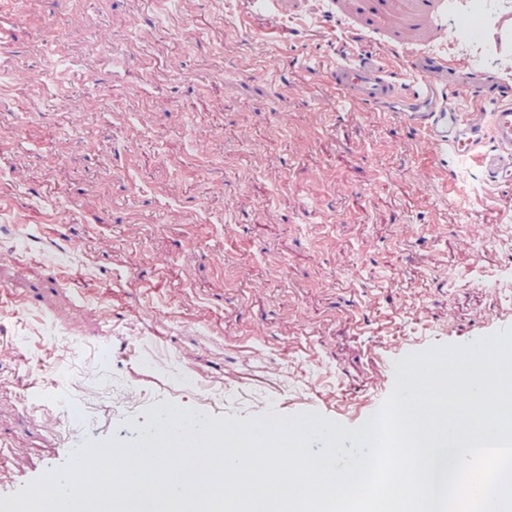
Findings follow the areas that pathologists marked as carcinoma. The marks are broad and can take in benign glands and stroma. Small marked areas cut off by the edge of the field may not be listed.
H&E section of a prostate core biopsy.
No carcinoma. Benign prostate.